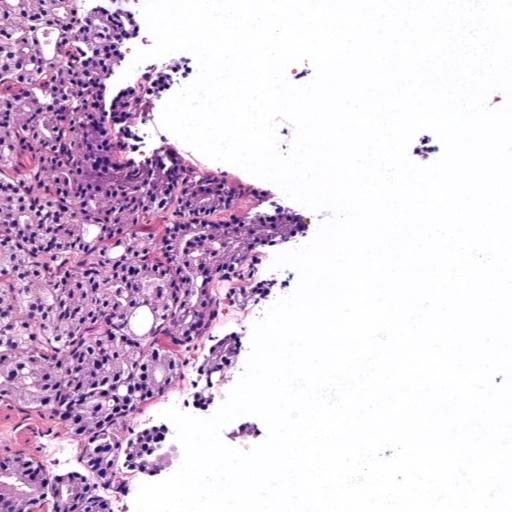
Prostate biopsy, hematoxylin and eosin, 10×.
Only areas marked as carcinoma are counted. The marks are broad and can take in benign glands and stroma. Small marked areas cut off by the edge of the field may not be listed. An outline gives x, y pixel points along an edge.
Adenocarcinoma, Gleason pattern 4 in about 80% of the tissue.
No cribriform glands.
Pattern 4:
(0, 0) (0, 511) (104, 511) (242, 309) (263, 220) (242, 188) (127, 193) (94, 162) (121, 0)